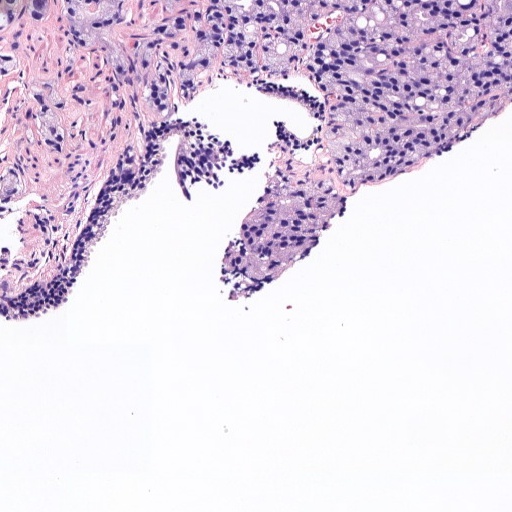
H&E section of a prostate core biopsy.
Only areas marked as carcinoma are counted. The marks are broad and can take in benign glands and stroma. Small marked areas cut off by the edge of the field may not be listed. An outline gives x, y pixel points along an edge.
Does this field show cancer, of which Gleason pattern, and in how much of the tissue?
Yes: adenocarcinoma of the prostate, Gleason pattern 4.
Pattern 4 in about 40% of the tissue.
Cribriform pattern: absent.
Pattern 4:
50,30 61,50 79,54 118,38 137,11 182,0 50,0
203,12 217,49 322,91 327,156 352,187 434,155 511,89 511,0 211,0